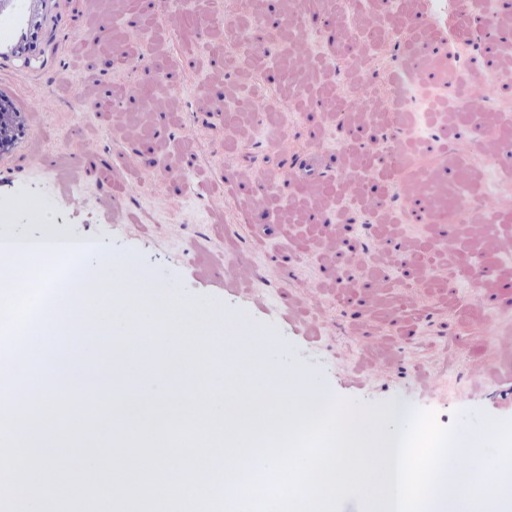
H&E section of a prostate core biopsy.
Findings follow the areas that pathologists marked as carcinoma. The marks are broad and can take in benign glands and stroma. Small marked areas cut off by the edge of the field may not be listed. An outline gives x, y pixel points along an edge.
Diagnosis: adenocarcinoma
Gleason pattern 4: under 5% of the tissue
Cribriform pattern: absent.
Pattern 4:
(53, 0) (25, 0) (24, 27) (17, 34) (12, 43) (6, 46) (0, 46) (0, 166) (2, 163) (5, 163) (6, 160) (9, 160) (11, 154) (15, 152) (15, 149) (26, 140) (29, 129) (29, 122) (18, 113) (16, 107) (3, 91) (2, 75) (6, 67) (14, 59) (17, 59) (20, 54) (24, 54) (31, 48) (34, 48) (41, 36) (44, 24) (51, 13)